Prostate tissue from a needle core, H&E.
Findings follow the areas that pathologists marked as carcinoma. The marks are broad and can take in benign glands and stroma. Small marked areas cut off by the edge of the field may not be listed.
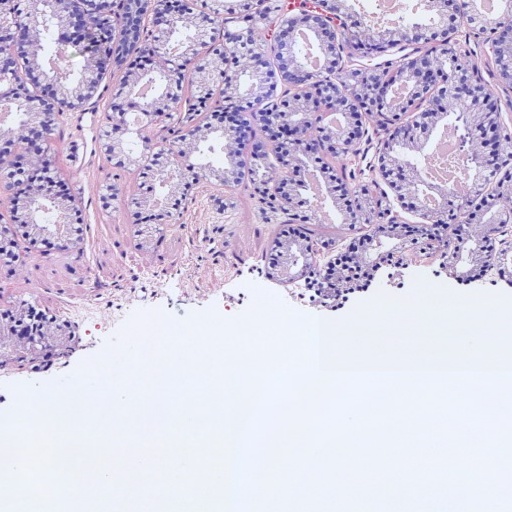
Prostatic adenocarcinoma, Gleason pattern 3 in nearly all of the tissue.